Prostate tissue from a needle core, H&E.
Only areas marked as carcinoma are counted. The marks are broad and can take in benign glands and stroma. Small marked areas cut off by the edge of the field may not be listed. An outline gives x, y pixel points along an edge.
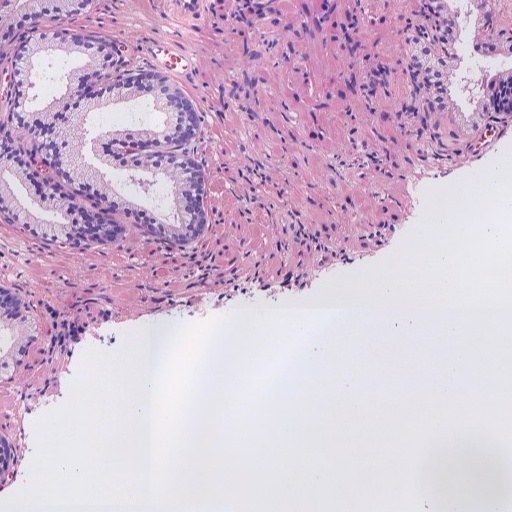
No carcinoma. Benign prostate.